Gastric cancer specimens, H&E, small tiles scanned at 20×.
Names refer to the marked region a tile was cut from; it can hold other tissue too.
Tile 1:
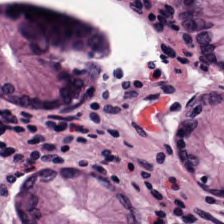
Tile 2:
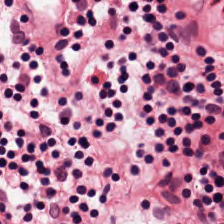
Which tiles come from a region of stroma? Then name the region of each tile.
None of them.
Tile 1: normal mucosa.
Tile 2: lymphocyte aggregate.